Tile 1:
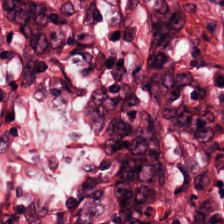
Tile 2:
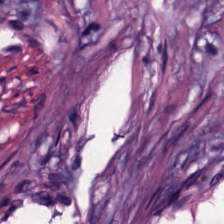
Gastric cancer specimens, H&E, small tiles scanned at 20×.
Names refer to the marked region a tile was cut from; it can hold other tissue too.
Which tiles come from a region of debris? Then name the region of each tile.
None of them.
Tile 1: tumor epithelium.
Tile 2: stroma.